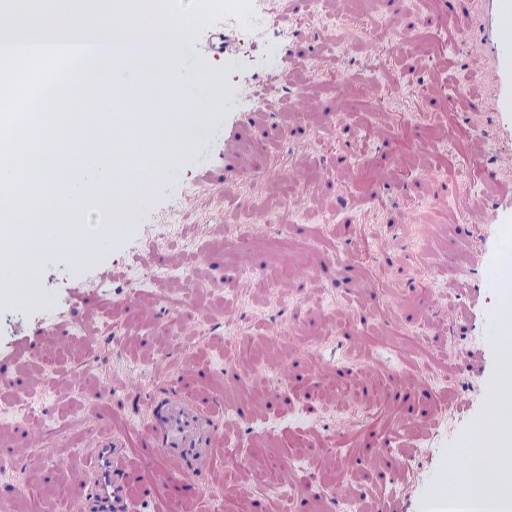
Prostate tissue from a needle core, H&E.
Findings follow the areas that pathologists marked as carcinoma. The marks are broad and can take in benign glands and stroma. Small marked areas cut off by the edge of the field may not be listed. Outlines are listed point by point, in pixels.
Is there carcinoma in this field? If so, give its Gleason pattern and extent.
Benign prostatic tissue; no carcinoma.